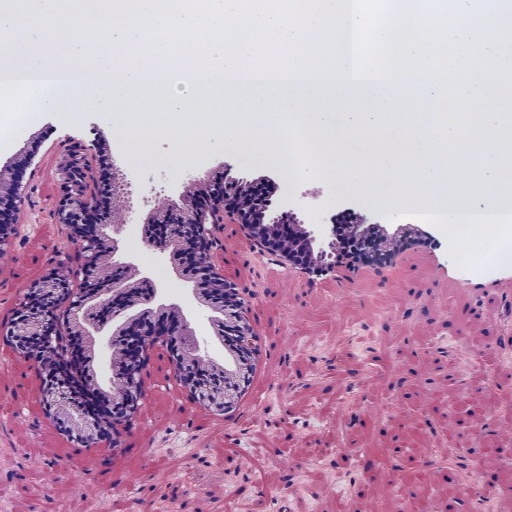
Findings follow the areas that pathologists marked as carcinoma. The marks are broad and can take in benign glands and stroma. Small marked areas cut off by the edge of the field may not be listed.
H&E section of a prostate core biopsy.
No carcinoma. Benign prostate.